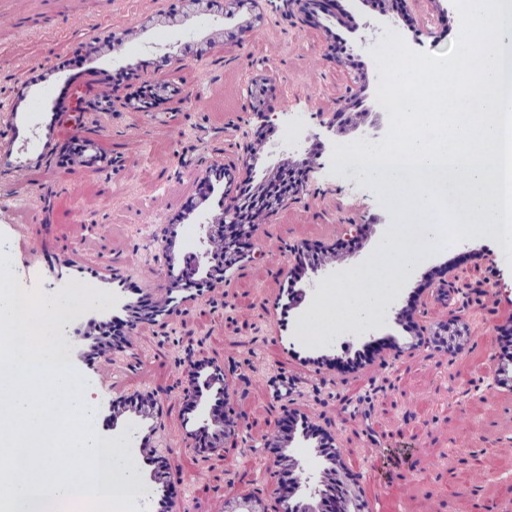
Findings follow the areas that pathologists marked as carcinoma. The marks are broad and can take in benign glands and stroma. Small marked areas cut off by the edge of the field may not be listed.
H&E section of a prostate core biopsy.
Benign prostatic tissue; no carcinoma.